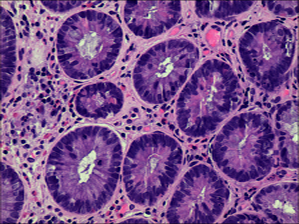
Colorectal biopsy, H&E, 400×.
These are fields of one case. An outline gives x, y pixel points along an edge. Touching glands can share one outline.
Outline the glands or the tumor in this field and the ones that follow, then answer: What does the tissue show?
Glands in the picture above:
0,7 0,98 1,98 9,82 9,74 12,71 13,67 12,62 15,59 15,57 13,54 14,48 13,24 10,17
0,163 0,223 15,223 22,204 23,186 11,168
42,2 46,6 55,10 67,11 80,4 84,0 42,0
97,126 66,135 47,161 54,196 70,211 99,207 118,177 120,147 114,134
109,16 88,10 64,22 58,32 59,61 69,76 85,78 94,71 100,72 118,53 121,32
120,90 110,82 85,86 77,95 77,110 82,115 95,118 104,117 111,111 116,112 122,103
124,18 135,34 148,38 159,34 165,26 169,27 177,20 179,0 127,0
168,136 143,136 132,143 124,165 124,181 131,199 138,202 148,199 152,203 157,194 163,193 164,185 172,182 181,151
190,43 176,40 159,43 141,56 134,70 135,86 150,102 162,102 173,94 188,69 193,67 198,51
213,169 197,165 186,173 186,179 173,195 167,212 170,223 214,222 227,199 228,190
225,63 208,60 182,90 178,123 188,135 199,136 213,129 220,120 219,113 229,110 236,100 236,77
196,13 199,16 224,17 246,10 251,2 250,0 196,0
260,115 242,113 232,118 217,136 212,151 223,171 239,181 267,172 273,162 267,154 272,139 270,126
223,222 223,223 266,223 264,218 259,219 256,215 248,214 231,216
262,22 252,26 241,39 240,52 250,75 256,76 262,86 271,91 288,77 286,70 294,43 287,29
298,185 263,188 253,206 255,209 263,209 276,223 298,223
262,0 263,4 266,3 270,9 274,9 275,14 284,9 291,14 294,11 298,11 298,0
290,100 285,105 278,105 276,125 281,134 282,166 298,167 298,101
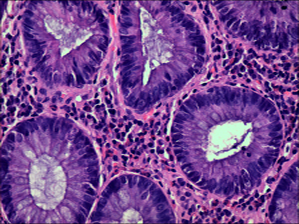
Glands in the picture above:
67,115 23,121 0,147 0,196 11,223 83,223 96,186 96,154
31,0 24,36 32,43 30,51 37,70 46,79 84,82 107,46 107,26 101,11 88,0
91,222 173,223 167,213 167,201 162,192 147,179 131,175 121,175 110,182 102,193
178,0 123,0 122,91 138,113 178,89 203,63 203,37 180,12
192,96 171,128 175,154 189,177 202,188 224,193 247,181 258,185 280,144 274,107 255,93 228,87
211,0 227,25 261,46 285,48 298,42 298,0
298,162 282,178 271,200 269,216 274,223 298,223
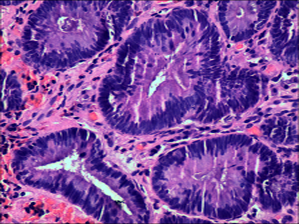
Glands in the picture above:
0,70 0,111 18,108 20,88 12,74 13,72 7,75 3,70
15,151 16,166 27,175 27,183 64,191 102,223 147,223 143,199 124,175 100,161 103,154 92,133 87,139 85,130 69,128
23,46 35,62 50,66 91,56 105,45 110,33 119,35 131,15 131,2 44,0 29,17
258,79 238,68 226,77 215,65 218,33 201,13 182,10 125,42 98,100 112,126 146,132 179,122 193,105 206,121 257,100
298,166 277,162 267,147 245,135 231,134 169,152 159,159 152,183 173,209 189,211 196,206 205,214 228,218 247,209 252,184 260,188 264,208 276,212 291,204 298,191
161,219 161,223 212,223 197,218 188,218 179,215 174,216 170,213 166,213
219,19 231,39 238,41 248,38 266,21 275,0 224,0 219,7
262,126 266,134 274,134 275,141 277,142 286,141 289,143 292,140 298,141 298,135 294,131 293,125 283,119 270,119
281,0 270,30 273,37 270,50 275,54 283,50 287,62 293,66 298,59 298,0
Low-grade intraepithelial neoplasia.